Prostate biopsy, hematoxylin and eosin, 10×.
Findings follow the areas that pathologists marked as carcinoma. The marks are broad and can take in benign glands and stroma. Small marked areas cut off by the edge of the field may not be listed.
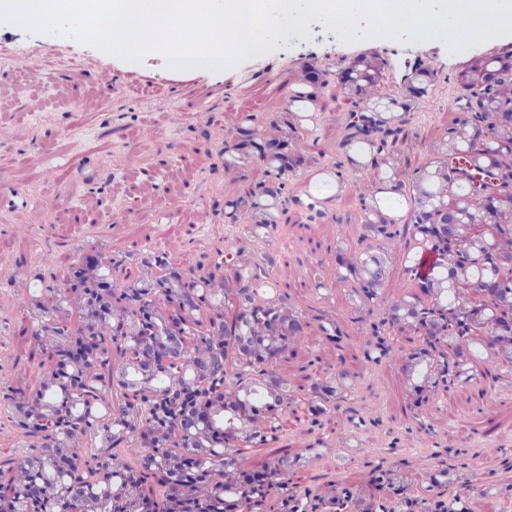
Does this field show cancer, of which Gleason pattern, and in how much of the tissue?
Yes: prostatic adenocarcinoma, Gleason pattern 4.
Pattern 4 in about 80% of the tissue.